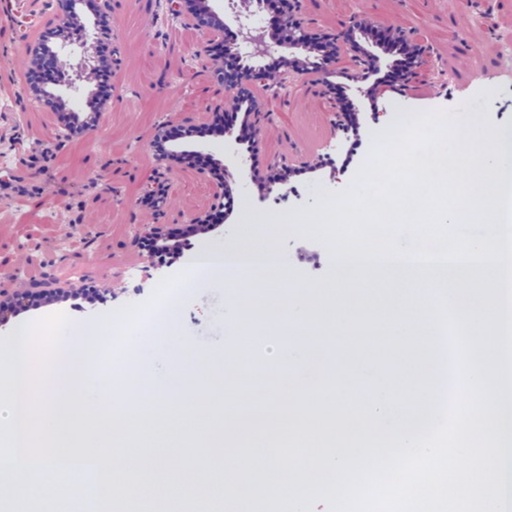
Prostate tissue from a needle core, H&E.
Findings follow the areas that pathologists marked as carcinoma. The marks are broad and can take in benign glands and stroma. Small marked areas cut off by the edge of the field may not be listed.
No carcinoma. Benign prostate.